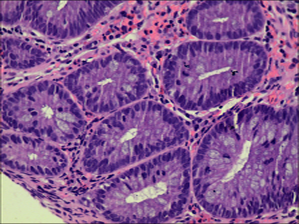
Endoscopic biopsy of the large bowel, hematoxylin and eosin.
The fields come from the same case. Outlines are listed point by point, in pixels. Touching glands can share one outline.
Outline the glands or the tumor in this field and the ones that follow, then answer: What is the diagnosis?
Glands in the picture above:
0,20 24,17 38,31 73,38 88,33 120,0 0,0
0,35 0,66 26,68 46,58 47,53 41,42 16,32
0,138 0,161 24,173 55,176 62,174 66,167 64,155 38,140 11,134
4,102 3,118 9,125 42,138 66,143 85,126 78,108 60,85 44,81 25,86
136,59 118,52 113,57 88,62 68,75 65,83 79,102 90,110 115,109 144,95 147,82 144,69
185,124 161,103 153,101 123,109 102,121 97,133 87,138 83,146 83,167 100,174 120,168 150,151 187,139
188,152 168,152 113,176 93,190 91,198 104,215 119,223 163,223 187,201
162,69 166,91 180,106 205,109 250,90 260,79 266,52 248,41 190,41 169,55
186,18 189,31 200,38 251,35 266,21 258,0 200,0
298,107 249,106 213,127 194,165 197,199 206,210 243,217 267,206 298,204
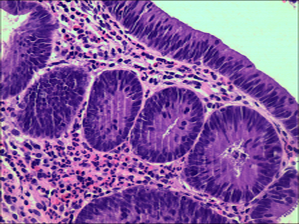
Glands in the picture above:
24,0 0,0 0,97 19,92 33,71 44,66 50,52 50,32 57,27 44,8
87,70 63,67 45,73 19,104 17,118 23,131 32,137 57,137 69,115 77,111 89,80
75,223 236,223 232,219 194,203 189,197 183,196 179,199 168,191 148,190 142,186 127,188 107,197 93,199 80,211
128,71 104,71 91,87 83,126 89,143 97,149 108,150 123,141 139,109 140,84
103,0 127,32 162,54 194,59 203,56 210,67 217,68 237,87 260,100 298,141 298,104 246,57 214,36 171,17 150,0
190,90 170,87 147,100 131,135 134,153 149,161 166,162 189,149 202,120 200,101
226,106 214,111 204,126 185,174 188,183 215,197 249,200 279,168 281,148 273,127 245,106
297,171 285,172 257,203 251,213 255,223 275,223 277,218 292,206 298,198
Low-grade intraepithelial neoplasia.